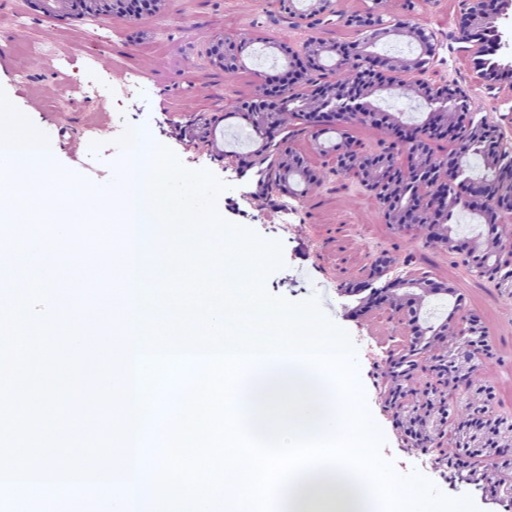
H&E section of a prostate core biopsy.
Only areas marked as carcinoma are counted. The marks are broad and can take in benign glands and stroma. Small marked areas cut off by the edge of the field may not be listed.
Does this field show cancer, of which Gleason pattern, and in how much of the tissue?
Yes: adenocarcinoma, Gleason pattern 4.
Pattern 4 in about 10% of the tissue.